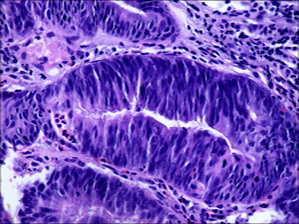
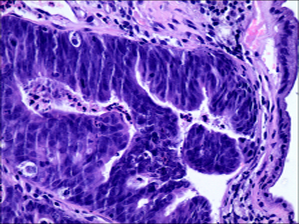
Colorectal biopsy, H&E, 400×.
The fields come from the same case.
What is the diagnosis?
Adenocarcinoma.